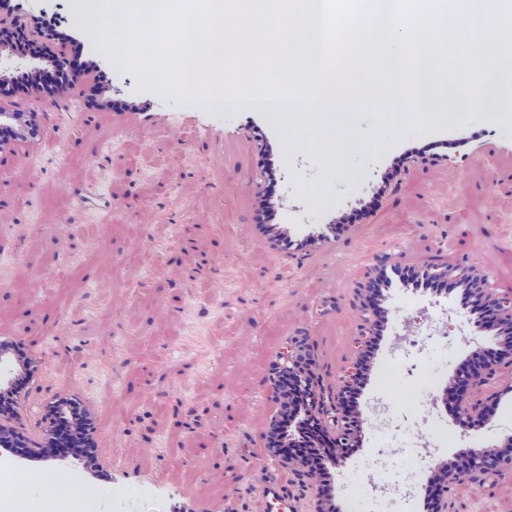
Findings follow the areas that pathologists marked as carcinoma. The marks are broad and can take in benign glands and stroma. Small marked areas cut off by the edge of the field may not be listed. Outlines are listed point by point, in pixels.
H&E section of a prostate core biopsy.
No carcinoma. Benign prostate.